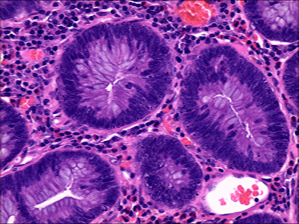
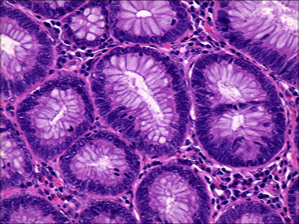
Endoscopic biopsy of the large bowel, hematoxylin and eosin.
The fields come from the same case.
Diagnosis: low-grade dysplasia (intraepithelial neoplasia).